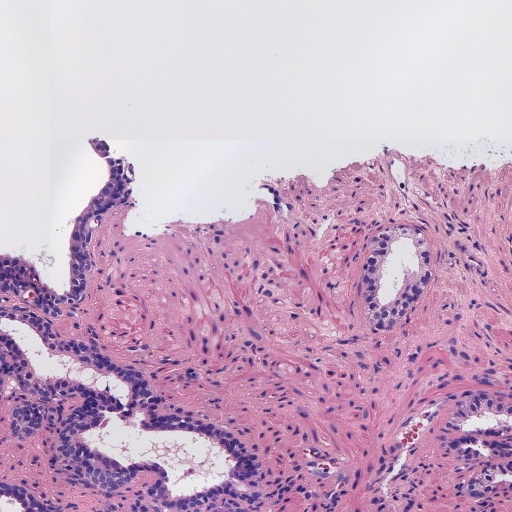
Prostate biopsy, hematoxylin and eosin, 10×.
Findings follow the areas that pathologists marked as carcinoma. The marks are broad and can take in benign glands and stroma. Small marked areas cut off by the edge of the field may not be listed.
No carcinoma. Benign prostate.